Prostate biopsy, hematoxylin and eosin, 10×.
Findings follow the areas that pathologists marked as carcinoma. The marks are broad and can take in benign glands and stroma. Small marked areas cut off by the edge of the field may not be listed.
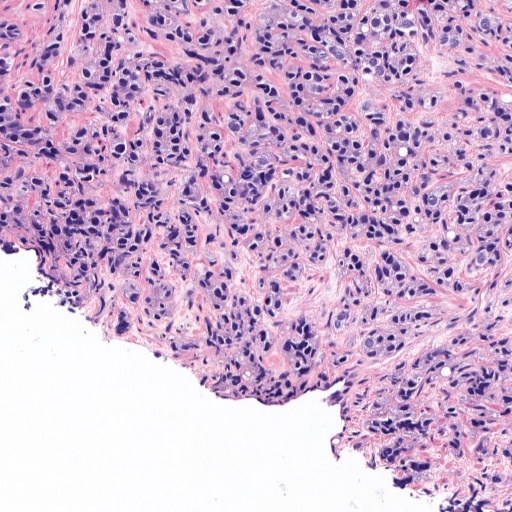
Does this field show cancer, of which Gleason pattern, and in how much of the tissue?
Yes: adenocarcinoma, Gleason pattern 5.
Pattern 5 in nearly all of the tissue.